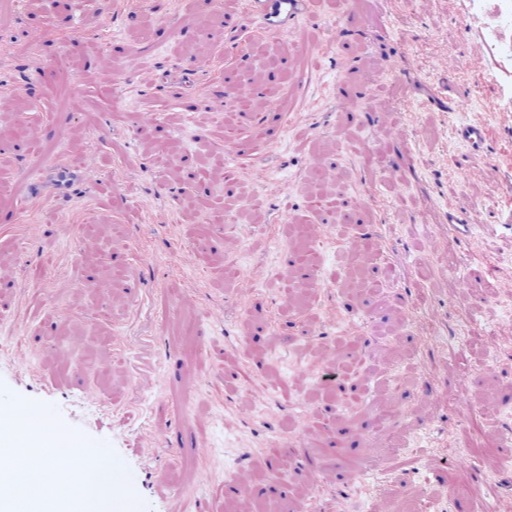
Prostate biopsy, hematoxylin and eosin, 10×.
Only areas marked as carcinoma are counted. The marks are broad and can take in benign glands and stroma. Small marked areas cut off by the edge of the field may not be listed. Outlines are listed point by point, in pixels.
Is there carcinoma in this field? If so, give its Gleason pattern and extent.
No carcinoma. Benign prostate.